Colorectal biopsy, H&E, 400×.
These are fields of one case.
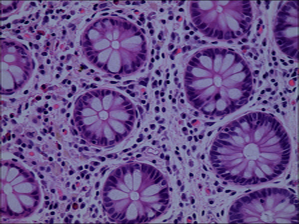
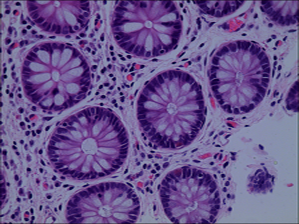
The tissue shows benign colorectal glands without dysplasia.